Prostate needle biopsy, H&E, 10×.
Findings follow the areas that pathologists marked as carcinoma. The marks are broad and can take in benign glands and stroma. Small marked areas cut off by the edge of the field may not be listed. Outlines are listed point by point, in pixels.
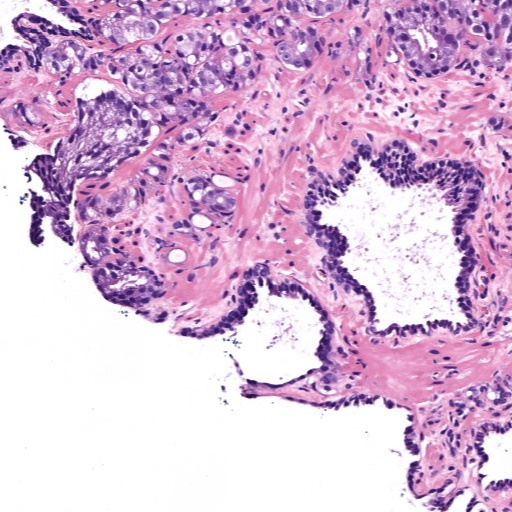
Adenocarcinoma of the prostate, Gleason pattern 4 in about 15% of the tissue.
Pattern 4:
48,44 42,69 122,84 158,111 168,133 107,183 105,226 99,228 107,231 106,226 131,219 173,185 214,217 233,218 241,212 238,197 221,183 186,170 183,159 218,118 217,99 263,77 266,53 309,16 297,0 117,0 100,24 110,48 76,38